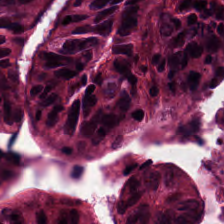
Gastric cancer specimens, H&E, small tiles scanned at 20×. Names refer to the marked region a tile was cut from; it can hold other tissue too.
Tissue class: tumor epithelium.